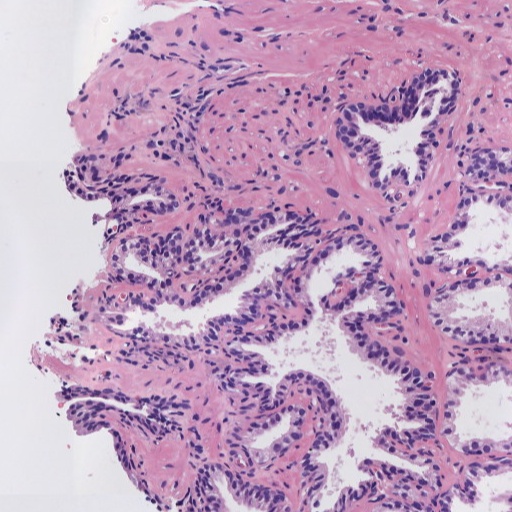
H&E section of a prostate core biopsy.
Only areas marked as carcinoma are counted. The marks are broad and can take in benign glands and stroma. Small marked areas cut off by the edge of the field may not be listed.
No carcinoma. Benign prostate.